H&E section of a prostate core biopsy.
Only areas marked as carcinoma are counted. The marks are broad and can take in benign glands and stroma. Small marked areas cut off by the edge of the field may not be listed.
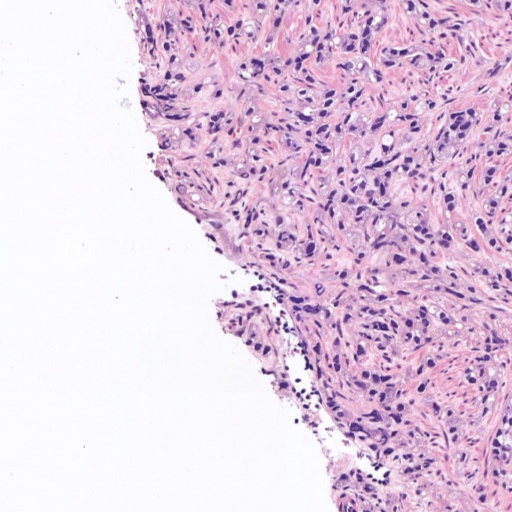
Adenocarcinoma of the prostate, Gleason pattern 5 in nearly all of the tissue.